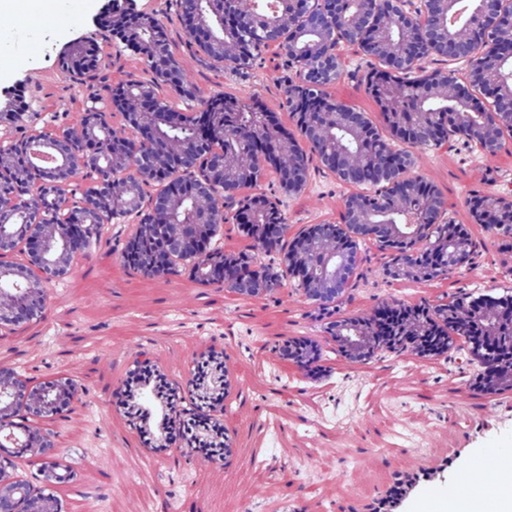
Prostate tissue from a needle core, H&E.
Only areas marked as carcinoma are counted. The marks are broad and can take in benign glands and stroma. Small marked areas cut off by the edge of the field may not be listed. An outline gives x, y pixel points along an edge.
Prostatic adenocarcinoma, Gleason pattern 3 in about 70% of the tissue.
Pattern 3:
0,114 0,511 81,509 53,471 81,376 10,340 107,295 251,305 302,389 424,365 511,398 511,0 119,0